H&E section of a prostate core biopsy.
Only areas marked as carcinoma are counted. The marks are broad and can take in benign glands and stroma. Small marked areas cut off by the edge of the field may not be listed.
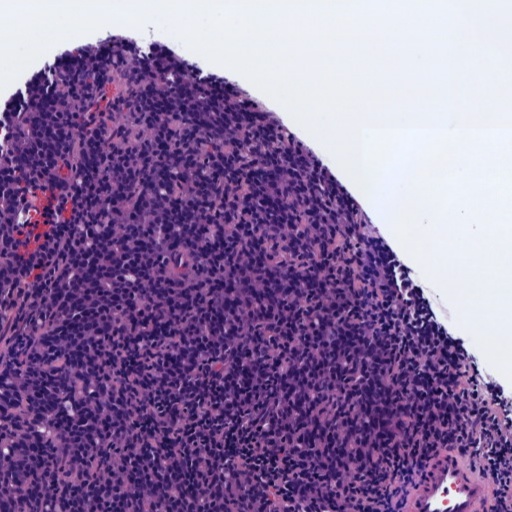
Diagnosis: prostatic adenocarcinoma
Gleason pattern 5: about 45% of the tissue